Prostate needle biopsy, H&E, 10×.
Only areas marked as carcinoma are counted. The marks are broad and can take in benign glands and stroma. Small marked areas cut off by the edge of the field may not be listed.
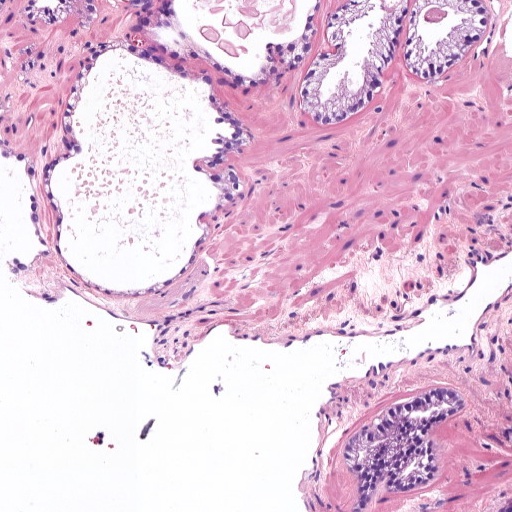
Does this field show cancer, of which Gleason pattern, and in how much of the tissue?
Yes: adenocarcinoma of the prostate, Gleason pattern 3.
Pattern 3 in about 50% of the tissue.